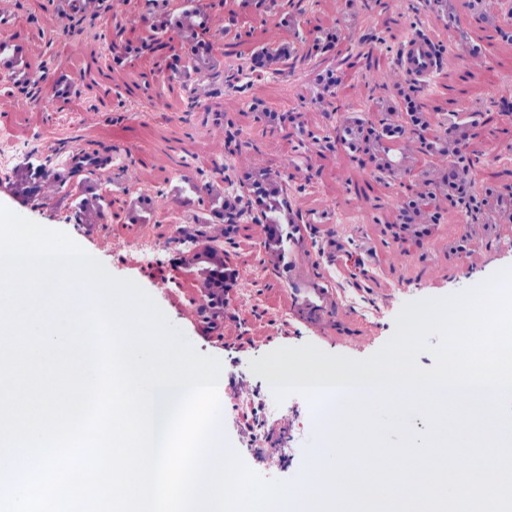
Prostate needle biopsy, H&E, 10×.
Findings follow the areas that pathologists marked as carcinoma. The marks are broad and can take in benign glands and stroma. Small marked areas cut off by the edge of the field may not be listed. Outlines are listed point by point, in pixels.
Diagnosis: adenocarcinoma
Gleason pattern 4: nearly all of the tissue
Pattern 4:
0,0 0,198 204,335 411,294 511,211 511,0